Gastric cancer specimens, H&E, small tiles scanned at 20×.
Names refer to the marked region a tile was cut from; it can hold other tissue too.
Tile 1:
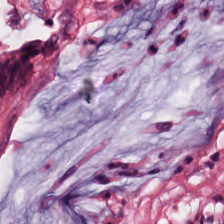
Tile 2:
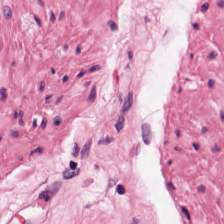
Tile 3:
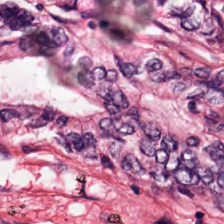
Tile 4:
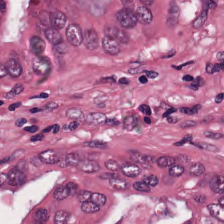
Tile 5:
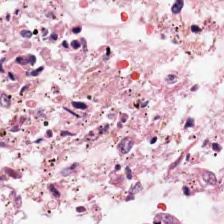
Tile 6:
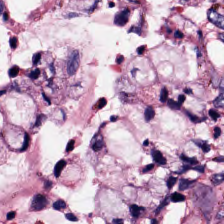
Tile 1: mucus.
Tile 2: muscle.
Tile 3: tumor epithelium.
Tile 4: tumor epithelium.
Tile 5: debris.
Tile 6: tumor epithelium.